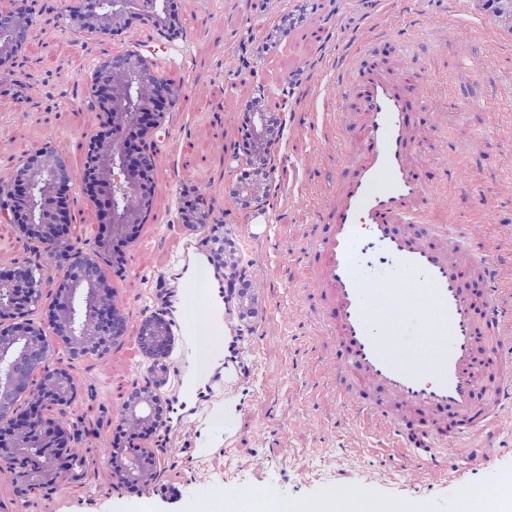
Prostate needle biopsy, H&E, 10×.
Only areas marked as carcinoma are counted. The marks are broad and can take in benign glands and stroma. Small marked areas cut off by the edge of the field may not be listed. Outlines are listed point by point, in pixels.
Adenocarcinoma of the prostate, Gleason pattern 3 in about 35% of the tissue.
Pattern 3:
31,137 13,164 21,198 15,218 19,262 0,264 0,511 16,491 36,492 44,502 79,493 101,478 120,494 148,500 161,492 152,493 163,470 165,483 169,460 147,446 142,434 155,428 166,408 157,386 175,357 178,333 156,311 143,308 140,365 121,413 105,414 81,394 79,372 128,340 134,324 90,255 67,243 68,163 47,140
29,0 0,0 0,83 26,55 39,27 39,10
82,0 78,24 85,33 109,43 85,108 93,132 81,178 87,195 88,235 103,262 118,268 145,246 168,213 173,237 185,245 195,242 189,252 199,248 224,279 236,310 237,365 262,349 271,325 263,273 251,258 244,231 279,204 278,177 293,144 290,119 295,99 269,74 268,64 297,28 352,0 237,0 242,42 239,55 224,66 227,80 239,94 239,114 233,123 236,151 230,165 230,191 220,198 174,176 170,132 176,113 142,54 167,35 182,35 184,40 188,27 181,11 189,3 227,0